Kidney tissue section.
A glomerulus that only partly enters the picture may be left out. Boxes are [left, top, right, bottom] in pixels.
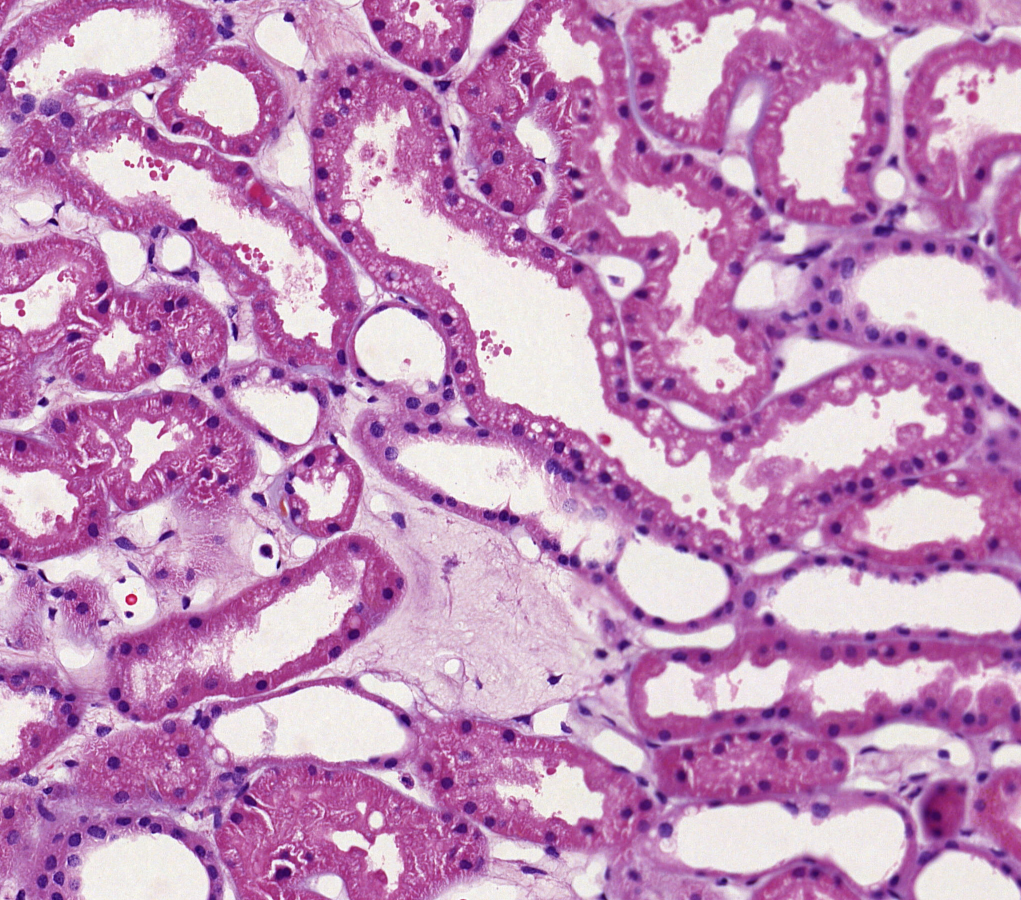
This field holds no glomerulus.